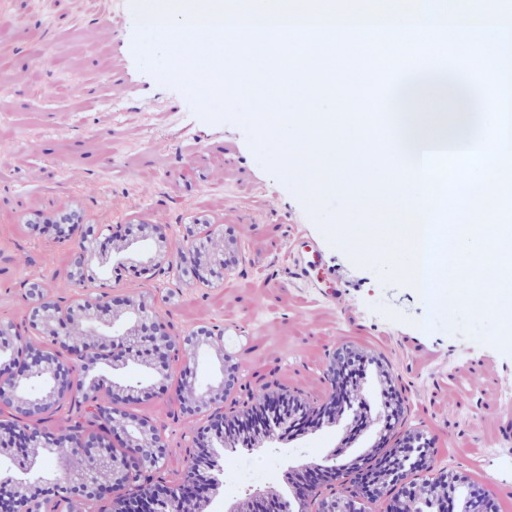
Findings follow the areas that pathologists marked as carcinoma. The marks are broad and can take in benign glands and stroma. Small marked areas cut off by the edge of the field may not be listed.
Prostate biopsy, hematoxylin and eosin, 10×.
Prostatic adenocarcinoma, Gleason pattern 3 in about 30% of the tissue.